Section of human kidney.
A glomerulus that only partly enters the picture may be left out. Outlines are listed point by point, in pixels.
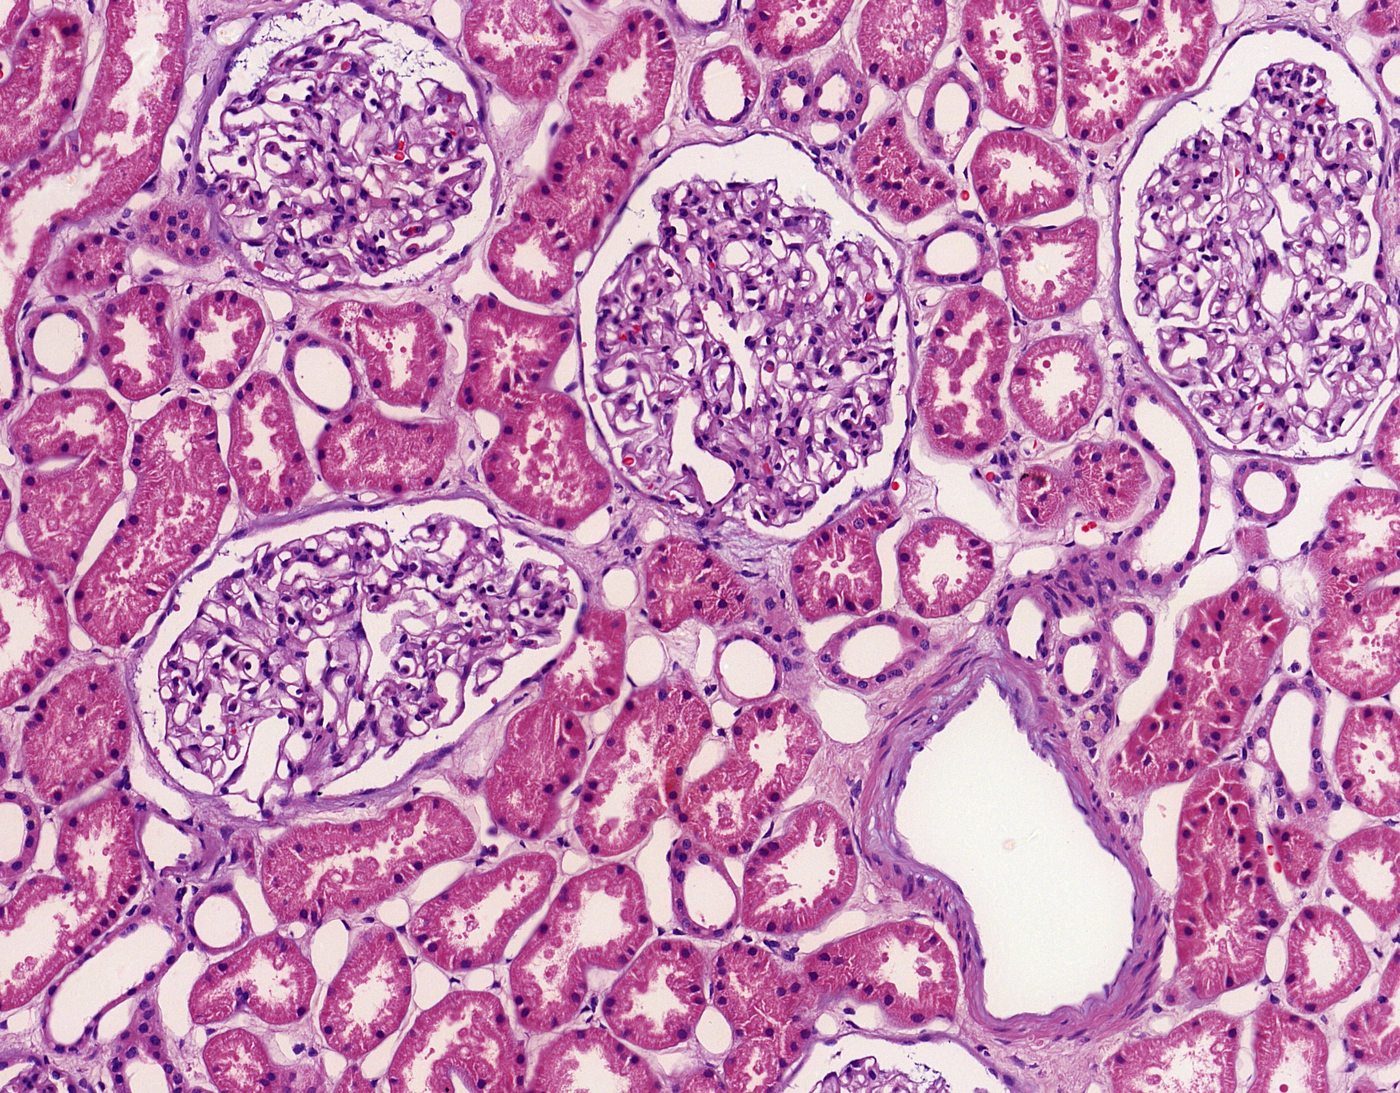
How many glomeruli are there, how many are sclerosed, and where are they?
4 glomeruli, none sclerotic.
Non-sclerosed:
- 574,534 499,482 339,481 260,508 185,567 133,648 138,742 212,807 294,825 384,802 530,702 595,624
- 265,0 211,69 181,158 199,250 284,287 376,291 461,258 510,178 494,85 426,18 363,0 (cut by the edge)
- 704,131 621,196 582,251 573,309 592,434 608,478 658,514 744,532 828,529 876,495 903,448 918,390 922,276 902,222 824,138 770,124
- 1302,0 1205,48 1147,127 1109,224 1109,327 1140,421 1221,486 1321,491 1386,414 1399,364 1384,117 1353,20 (cut by the edge)